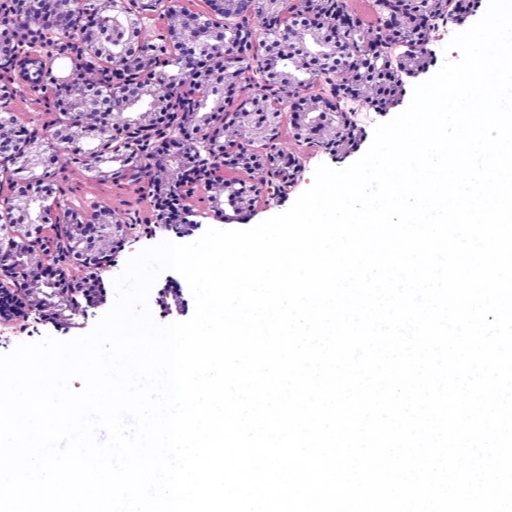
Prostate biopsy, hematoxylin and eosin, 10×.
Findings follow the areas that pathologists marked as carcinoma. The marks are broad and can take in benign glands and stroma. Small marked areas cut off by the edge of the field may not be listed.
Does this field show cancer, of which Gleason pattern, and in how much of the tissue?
Yes: adenocarcinoma, Gleason pattern 4.
Pattern 4 in about 85% of the tissue.